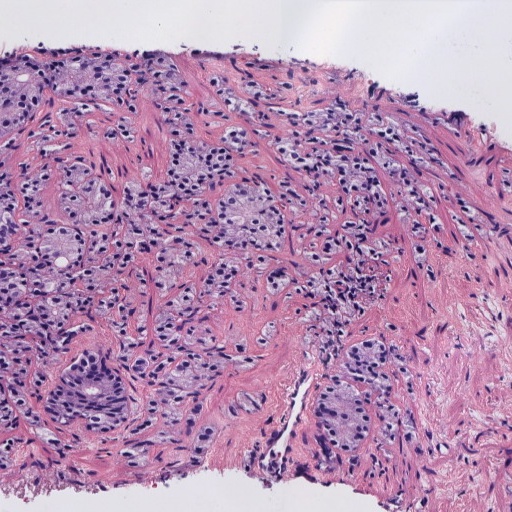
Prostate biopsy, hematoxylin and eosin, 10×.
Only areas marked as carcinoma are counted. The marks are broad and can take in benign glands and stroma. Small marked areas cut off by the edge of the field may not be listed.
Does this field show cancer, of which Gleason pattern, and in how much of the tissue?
Yes: prostatic adenocarcinoma, Gleason pattern 5.
Pattern 5 in about 65% of the tissue.